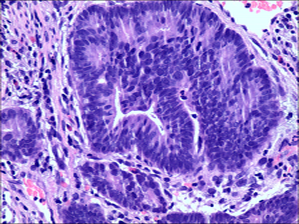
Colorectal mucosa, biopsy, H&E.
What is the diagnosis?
Colorectal adenocarcinoma.